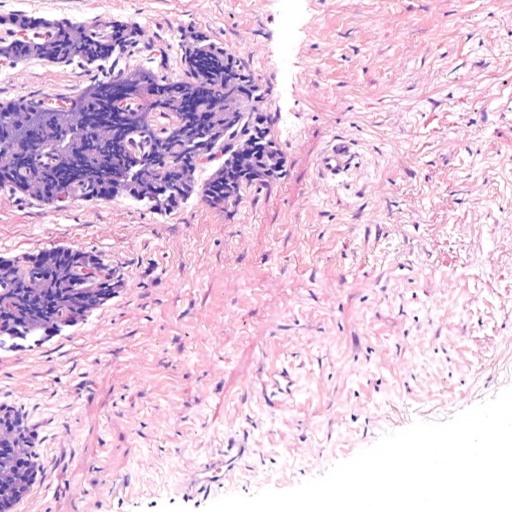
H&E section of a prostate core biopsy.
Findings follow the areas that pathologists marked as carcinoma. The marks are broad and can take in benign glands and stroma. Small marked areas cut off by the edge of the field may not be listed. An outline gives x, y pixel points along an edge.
Diagnosis: prostatic adenocarcinoma
Gleason pattern 5: about 5% of the tissue
Pattern 5:
(0, 406) (0, 511) (19, 511) (32, 493) (34, 475) (27, 482) (27, 435) (34, 450) (39, 433) (27, 424) (27, 413) (25, 424) (13, 406)
(119, 276) (69, 247) (0, 260) (0, 349) (71, 333) (94, 309) (119, 297)